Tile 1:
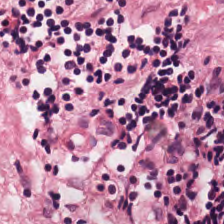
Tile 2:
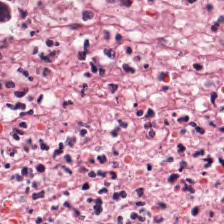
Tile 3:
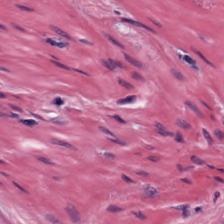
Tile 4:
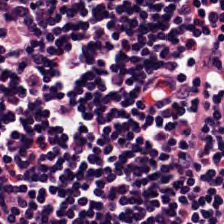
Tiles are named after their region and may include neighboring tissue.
Stomach tissue of gastric cancer patients, hematoxylin and eosin.
Tile 1: lymphocyte aggregate.
Tile 2: debris.
Tile 3: muscle.
Tile 4: lymphocyte aggregate.